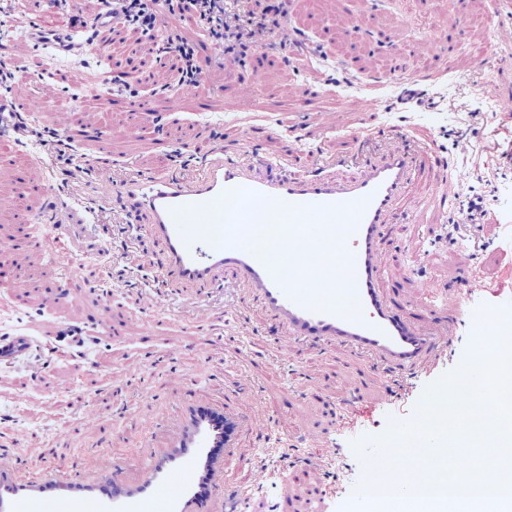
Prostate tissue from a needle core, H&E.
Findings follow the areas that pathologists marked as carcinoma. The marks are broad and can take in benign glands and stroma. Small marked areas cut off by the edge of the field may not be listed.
Benign prostatic tissue; no carcinoma.